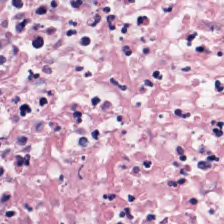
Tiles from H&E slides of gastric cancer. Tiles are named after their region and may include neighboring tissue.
Region of debris.